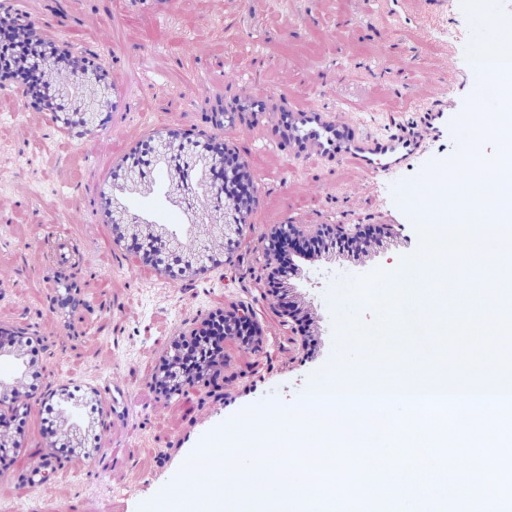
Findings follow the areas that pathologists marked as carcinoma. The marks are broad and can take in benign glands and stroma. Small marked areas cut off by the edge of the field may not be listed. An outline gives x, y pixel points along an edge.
Prostate tissue from a needle core, H&E.
No carcinoma. Benign prostate.